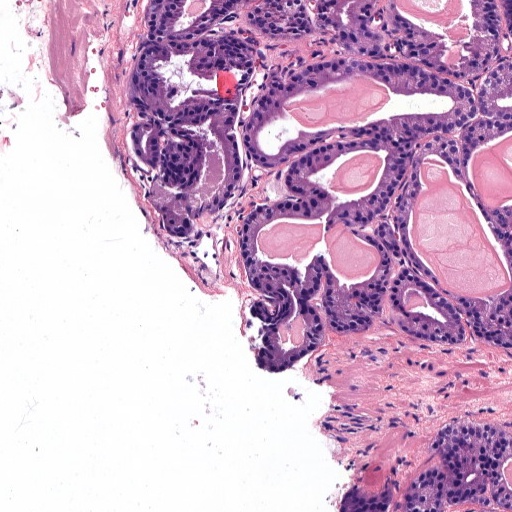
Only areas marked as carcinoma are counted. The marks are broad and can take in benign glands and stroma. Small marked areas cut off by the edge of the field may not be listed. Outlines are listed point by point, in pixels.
Prostate needle biopsy, H&E, 10×.
Adenocarcinoma of the prostate, Gleason pattern 4 in about 40% of the tissue.
Cribriform pattern: absent.
Pattern 4:
511,58 482,76 478,112 473,92 402,64 268,70 242,152 263,171 298,158 281,178 292,195 255,205 239,223 249,285 269,300 250,308 267,325 255,354 264,373 322,345 311,307 321,290 327,331 367,329 390,284 390,256 446,296 482,341 511,349